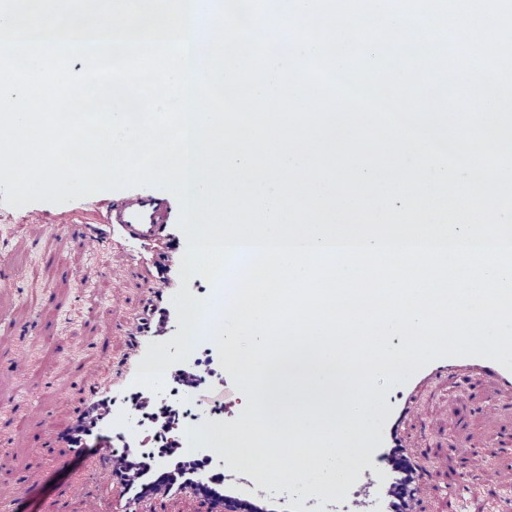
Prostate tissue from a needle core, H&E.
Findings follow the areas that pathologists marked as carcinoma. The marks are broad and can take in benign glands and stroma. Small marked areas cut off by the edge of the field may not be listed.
No carcinoma. Benign prostate.